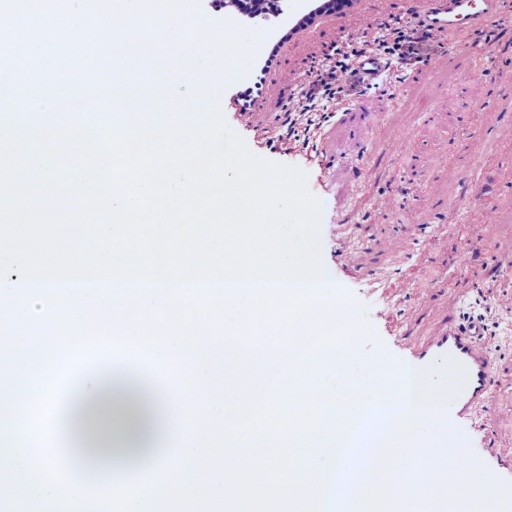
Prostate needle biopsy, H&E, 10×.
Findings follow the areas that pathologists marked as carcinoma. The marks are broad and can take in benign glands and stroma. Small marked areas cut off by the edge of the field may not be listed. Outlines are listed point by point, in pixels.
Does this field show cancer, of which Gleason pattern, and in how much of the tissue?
Benign prostatic tissue; no carcinoma.